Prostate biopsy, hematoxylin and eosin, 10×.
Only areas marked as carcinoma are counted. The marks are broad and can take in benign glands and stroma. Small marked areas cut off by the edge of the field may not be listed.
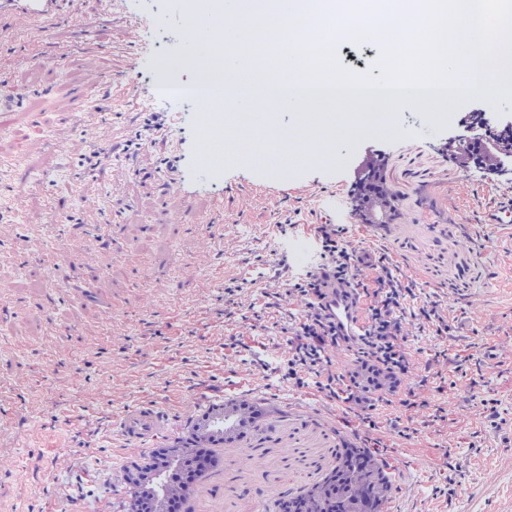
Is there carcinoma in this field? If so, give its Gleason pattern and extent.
Yes: adenocarcinoma, Gleason pattern 3.
Pattern 3 in about 20% of the tissue.